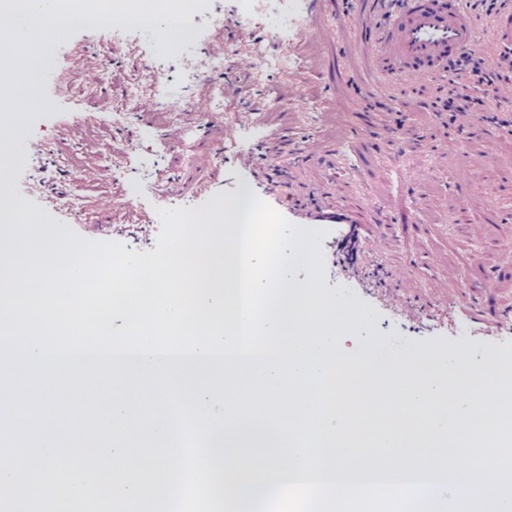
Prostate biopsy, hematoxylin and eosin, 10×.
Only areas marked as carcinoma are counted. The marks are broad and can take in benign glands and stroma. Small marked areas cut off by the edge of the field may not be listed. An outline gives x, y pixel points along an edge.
Benign prostatic tissue; no carcinoma.